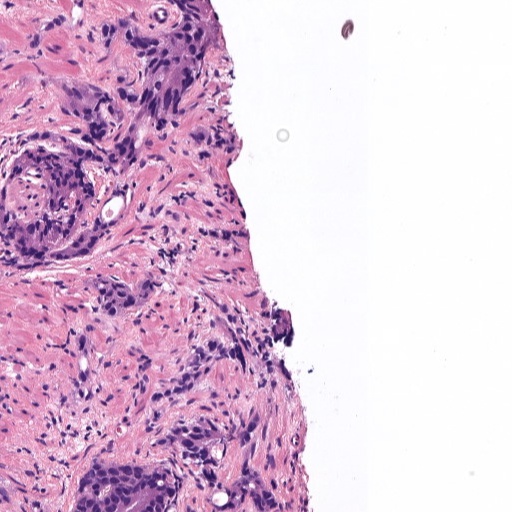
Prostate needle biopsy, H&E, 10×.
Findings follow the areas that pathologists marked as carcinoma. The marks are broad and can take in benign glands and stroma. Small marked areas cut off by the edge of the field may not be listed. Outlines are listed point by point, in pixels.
Prostatic adenocarcinoma, Gleason pattern 4 in nearly all of the tissue.
Pattern 4:
0,0 0,511 312,511 217,0